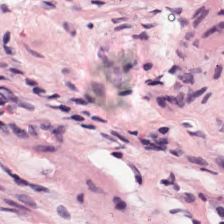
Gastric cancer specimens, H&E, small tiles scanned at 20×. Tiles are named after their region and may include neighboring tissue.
Tissue type: stroma.
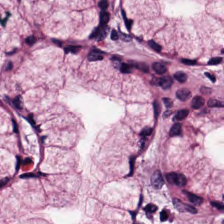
Tissue type: normal mucosa.
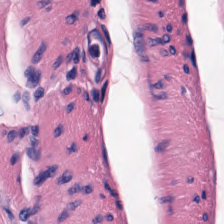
Tissue type: muscle.
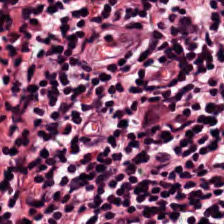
Tissue type: lymphocyte aggregate.
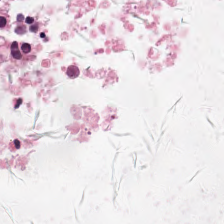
Tissue type: mucus.
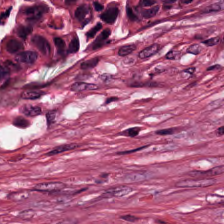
Tissue type: stroma.
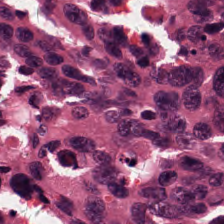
Tissue type: tumor epithelium.
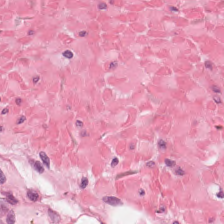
Tissue type: muscle.